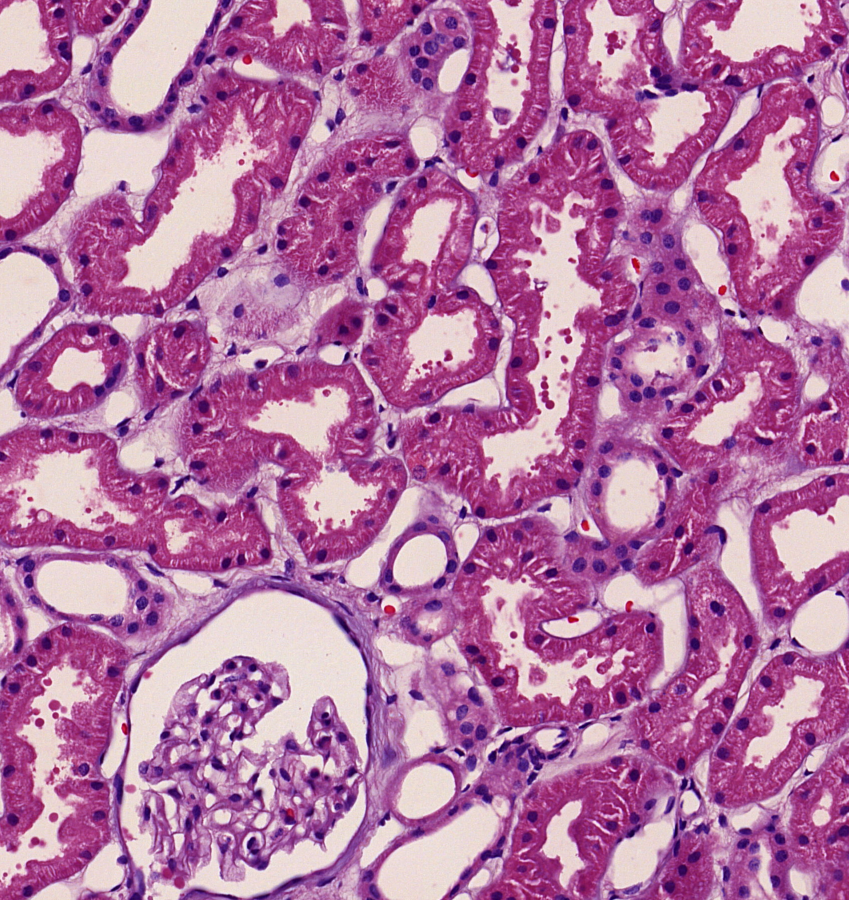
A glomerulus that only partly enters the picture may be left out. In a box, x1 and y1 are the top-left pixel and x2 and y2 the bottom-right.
Kidney tissue section.
One non-sclerosed glomerulus.
Non-sclerosed:
- x1=109 y1=573 x2=377 y2=899 (cut by the edge)